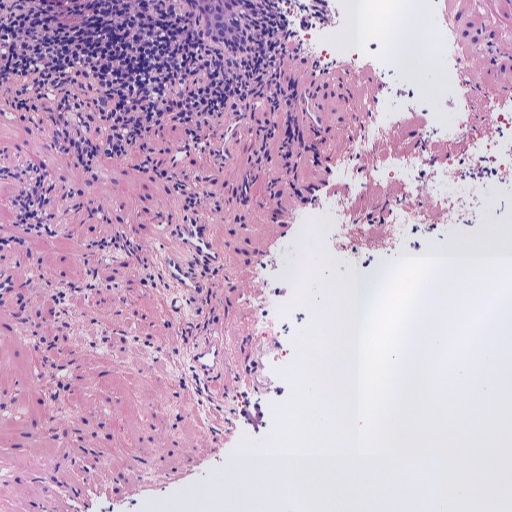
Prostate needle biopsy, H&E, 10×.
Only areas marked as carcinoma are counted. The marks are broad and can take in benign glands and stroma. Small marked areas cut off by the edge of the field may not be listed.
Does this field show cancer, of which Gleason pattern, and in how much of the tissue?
Benign prostatic tissue; no carcinoma.